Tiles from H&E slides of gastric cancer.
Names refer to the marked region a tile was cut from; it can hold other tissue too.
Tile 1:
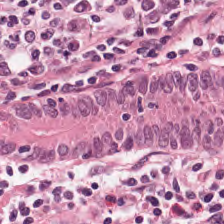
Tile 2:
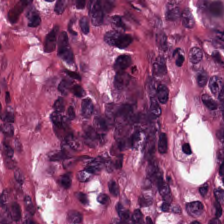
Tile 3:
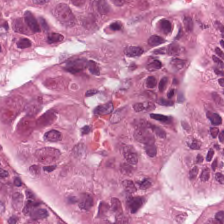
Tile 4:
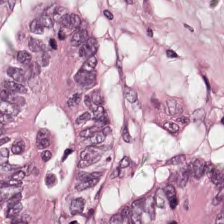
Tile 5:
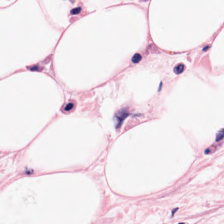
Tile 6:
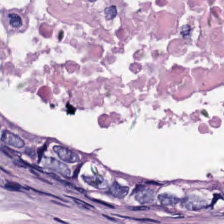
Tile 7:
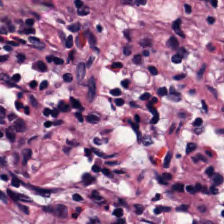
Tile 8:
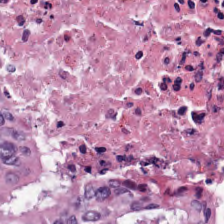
Tile 1: normal gastric mucosa.
Tile 2: tumor epithelium.
Tile 3: tumor epithelium.
Tile 4: tumor epithelium.
Tile 5: adipose tissue.
Tile 6: debris.
Tile 7: stroma.
Tile 8: debris.